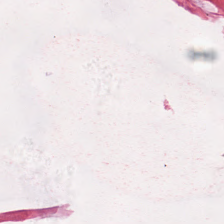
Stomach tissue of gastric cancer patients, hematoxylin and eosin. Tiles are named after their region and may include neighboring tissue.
Tissue class: mucin.
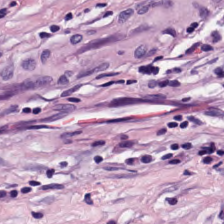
Tissue class: stroma.
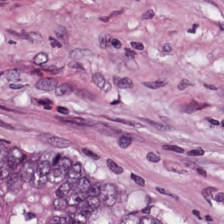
Tissue class: stroma.
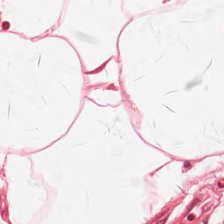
Tissue class: adipose tissue.